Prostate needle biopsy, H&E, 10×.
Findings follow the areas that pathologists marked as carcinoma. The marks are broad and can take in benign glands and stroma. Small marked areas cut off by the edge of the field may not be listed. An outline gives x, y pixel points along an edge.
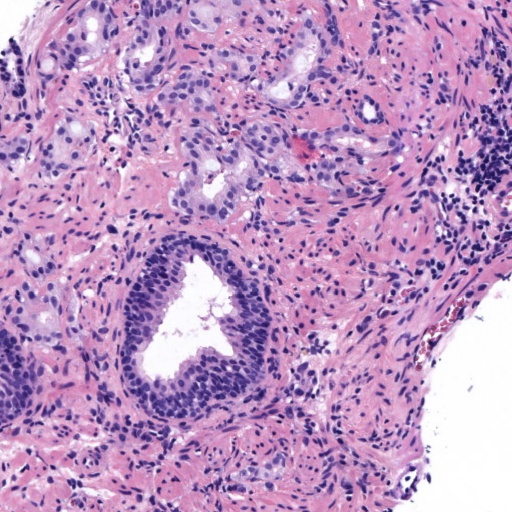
Diagnosis: adenocarcinoma of the prostate
Gleason pattern 4: about 25% of the tissue
No cribriform glands.
Pattern 4:
0,169 38,164 57,185 75,177 94,146 106,148 84,109 82,80 113,67 131,97 151,93 158,110 192,110 179,133 181,158 166,199 168,214 181,224 230,224 268,181 351,191 351,177 373,173 378,157 403,152 408,143 398,131 344,120 312,131 289,128 309,89 338,82 324,64 334,36 311,7 295,13 279,40 256,54 229,33 231,20 252,17 256,0 134,0 121,28 113,0 85,0 69,28 37,52 15,133 0,129
19,230 10,256 24,279 9,291 2,315 16,333 46,350 58,351 70,333 80,326 83,316 81,295 73,289 66,291 58,284 59,270 50,276 52,262 58,266 52,258 57,244 56,235 53,232